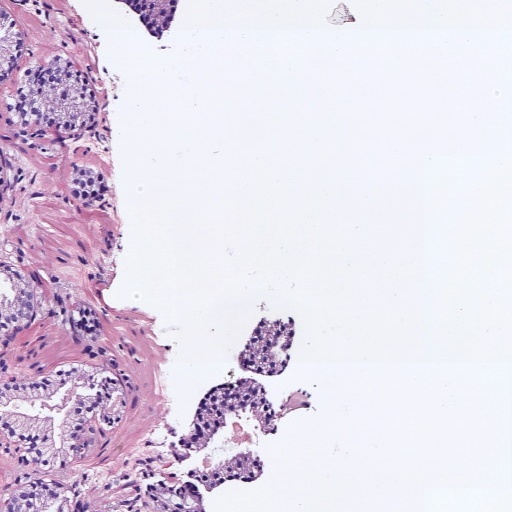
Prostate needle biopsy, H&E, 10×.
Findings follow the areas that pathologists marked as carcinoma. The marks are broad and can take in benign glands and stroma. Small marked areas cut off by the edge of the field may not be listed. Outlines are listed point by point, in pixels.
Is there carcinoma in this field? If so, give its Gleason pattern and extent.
Yes: adenocarcinoma of the prostate, Gleason pattern 3.
Pattern 3 in about 30% of the tissue.
Pattern 3:
0,0 0,247 85,238 119,258 111,104 122,78 101,62 101,36 77,0